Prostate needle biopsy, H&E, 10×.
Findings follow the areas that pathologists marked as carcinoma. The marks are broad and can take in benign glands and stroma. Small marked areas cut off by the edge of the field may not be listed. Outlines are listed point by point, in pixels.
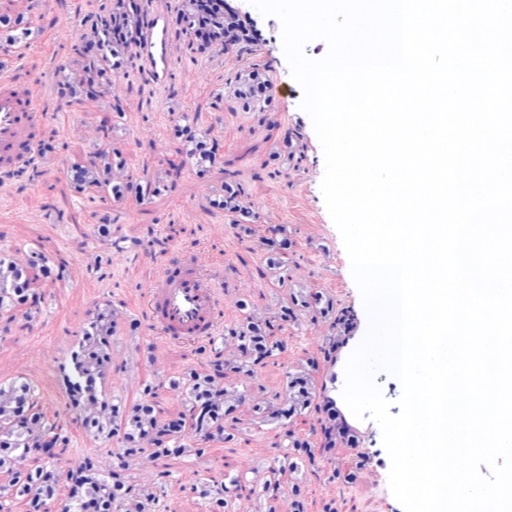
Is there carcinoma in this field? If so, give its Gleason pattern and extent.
Yes: adenocarcinoma of the prostate, Gleason pattern 5.
Pattern 5 in under 5% of the tissue.
Pattern 5:
0,258 0,314 9,315 21,306 37,302 39,290 28,288 29,280 21,264